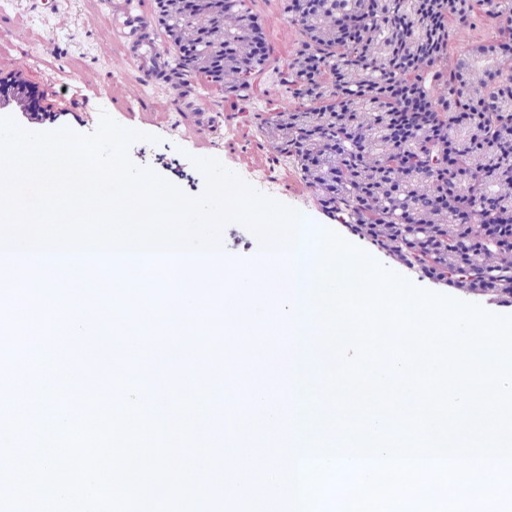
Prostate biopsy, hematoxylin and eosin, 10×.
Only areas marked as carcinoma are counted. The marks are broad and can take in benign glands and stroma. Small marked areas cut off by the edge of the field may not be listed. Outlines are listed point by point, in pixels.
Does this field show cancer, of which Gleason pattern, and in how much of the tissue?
Yes: prostatic adenocarcinoma, Gleason pattern 4.
Pattern 4 in about 80% of the tissue.
Pattern 4:
0,23 93,98 233,147 260,123 285,36 313,0 0,0
425,0 344,64 295,168 438,286 511,309 511,0